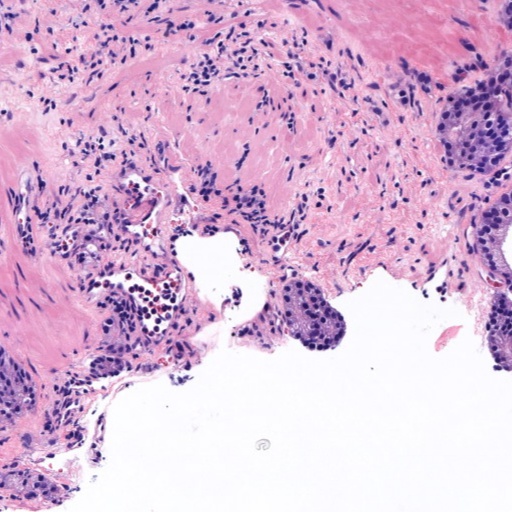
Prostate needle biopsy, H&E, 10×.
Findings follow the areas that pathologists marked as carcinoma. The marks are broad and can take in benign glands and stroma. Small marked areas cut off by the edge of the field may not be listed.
Prostatic adenocarcinoma, Gleason pattern 4 in under 5% of the tissue.